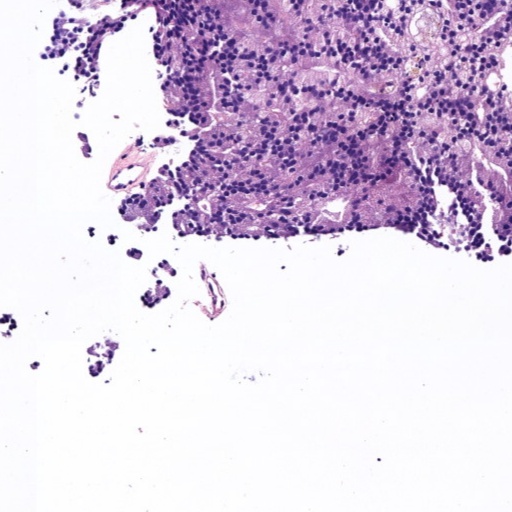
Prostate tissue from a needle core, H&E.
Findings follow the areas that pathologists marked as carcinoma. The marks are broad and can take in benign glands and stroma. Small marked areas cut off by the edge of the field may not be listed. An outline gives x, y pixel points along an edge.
Prostatic adenocarcinoma, Gleason pattern 4 in about 55% of the tissue.
There is a cribriform component.
Pattern 4:
179,0 214,111 186,199 191,229 358,233 421,215 430,174 408,0